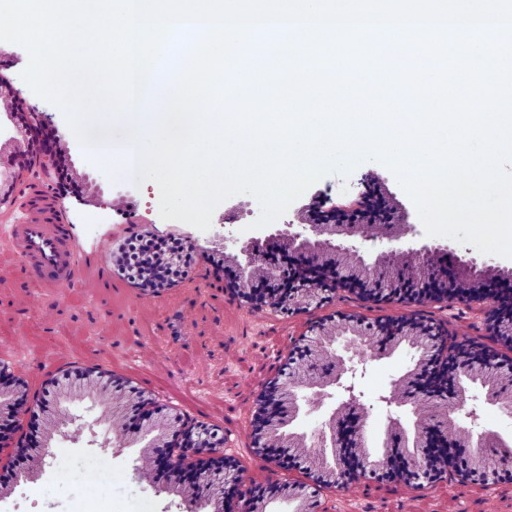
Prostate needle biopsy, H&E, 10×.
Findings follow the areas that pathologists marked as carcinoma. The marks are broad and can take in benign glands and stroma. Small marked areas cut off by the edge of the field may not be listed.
Benign prostatic tissue; no carcinoma.